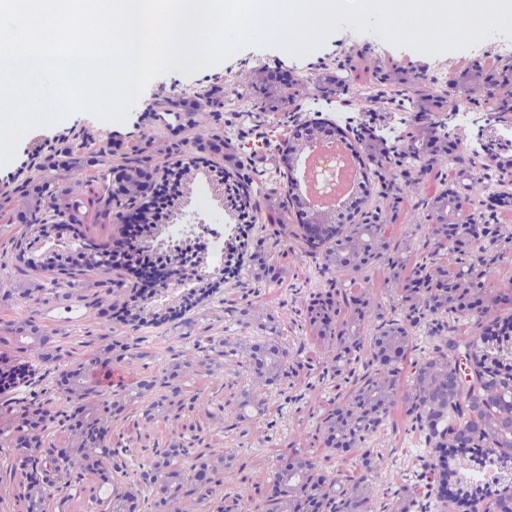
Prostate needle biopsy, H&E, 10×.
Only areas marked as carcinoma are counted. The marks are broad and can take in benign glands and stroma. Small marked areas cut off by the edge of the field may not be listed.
Adenocarcinoma, Gleason pattern 4 in about 75% of the tissue.